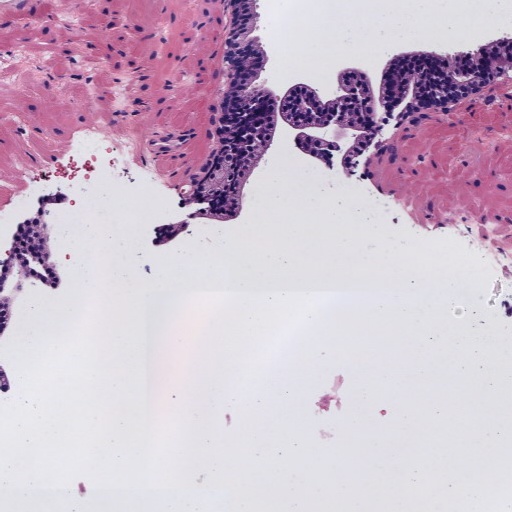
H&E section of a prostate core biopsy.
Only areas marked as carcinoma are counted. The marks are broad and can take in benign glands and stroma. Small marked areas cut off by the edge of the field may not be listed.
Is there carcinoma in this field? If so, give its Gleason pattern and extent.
No carcinoma. Benign prostate.